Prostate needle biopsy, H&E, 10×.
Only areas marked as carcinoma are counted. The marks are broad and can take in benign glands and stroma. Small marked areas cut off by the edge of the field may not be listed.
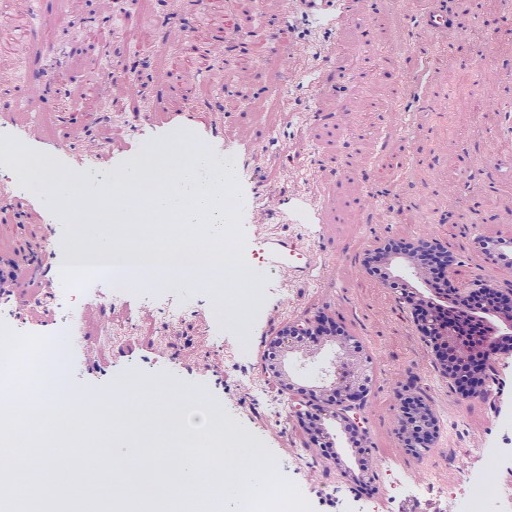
No carcinoma. Benign prostate.